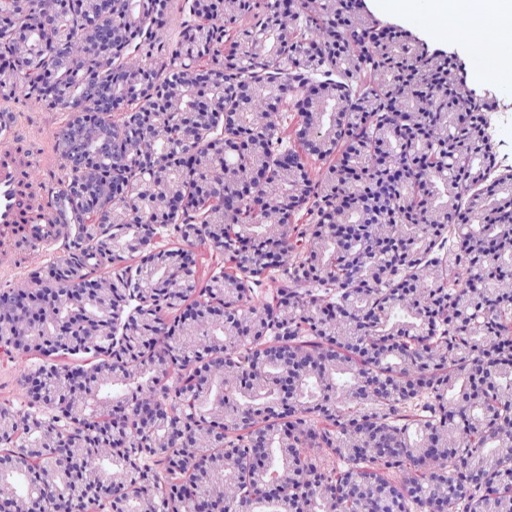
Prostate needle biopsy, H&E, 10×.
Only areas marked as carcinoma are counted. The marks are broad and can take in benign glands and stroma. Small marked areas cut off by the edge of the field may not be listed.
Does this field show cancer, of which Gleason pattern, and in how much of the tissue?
Yes: prostatic adenocarcinoma, Gleason pattern 4.
Pattern 4 in nearly all of the tissue.